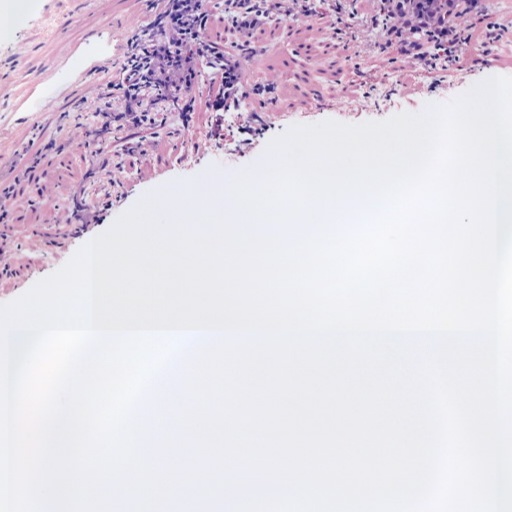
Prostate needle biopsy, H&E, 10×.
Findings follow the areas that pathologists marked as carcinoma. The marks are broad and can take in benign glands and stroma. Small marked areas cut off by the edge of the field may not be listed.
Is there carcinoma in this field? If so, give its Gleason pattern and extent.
Yes: adenocarcinoma of the prostate, Gleason pattern 5.
Pattern 5 in about 15% of the tissue.